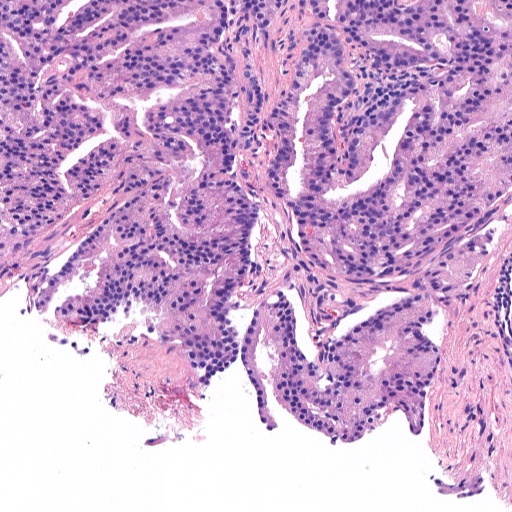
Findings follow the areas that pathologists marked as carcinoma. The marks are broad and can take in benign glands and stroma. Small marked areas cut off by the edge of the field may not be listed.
H&E section of a prostate core biopsy.
Diagnosis: adenocarcinoma
Gleason pattern 4: about 85% of the tissue